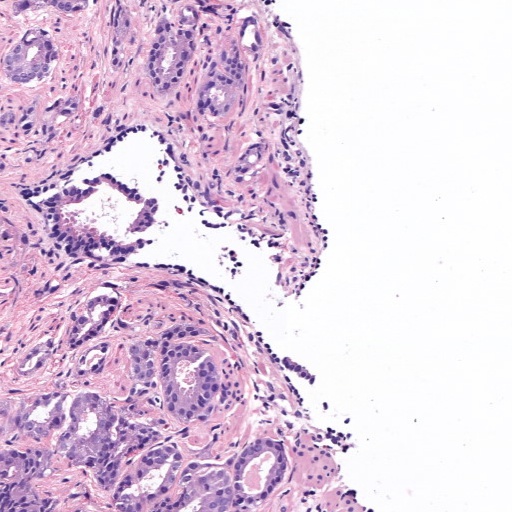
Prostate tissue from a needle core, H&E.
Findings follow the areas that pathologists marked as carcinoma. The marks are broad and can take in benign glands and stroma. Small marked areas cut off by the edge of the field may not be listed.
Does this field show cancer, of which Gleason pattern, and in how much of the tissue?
Yes: adenocarcinoma of the prostate, Gleason patterns 3 and 4.
Pattern 3 in about 15% and pattern 4 in about 5% of the tissue.